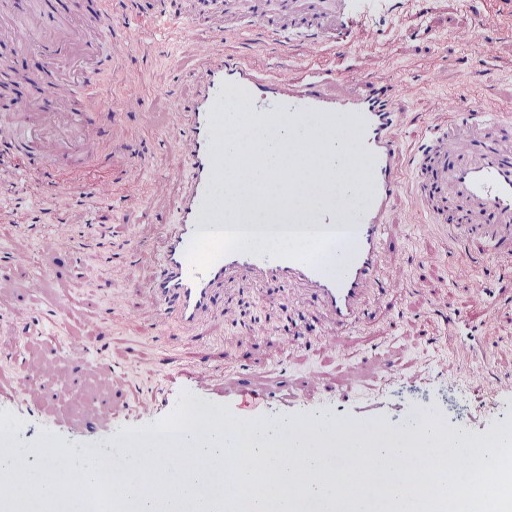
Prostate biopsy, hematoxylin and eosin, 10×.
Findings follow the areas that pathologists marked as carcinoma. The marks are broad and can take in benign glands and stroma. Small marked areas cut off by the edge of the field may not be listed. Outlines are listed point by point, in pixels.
Benign prostatic tissue; no carcinoma.